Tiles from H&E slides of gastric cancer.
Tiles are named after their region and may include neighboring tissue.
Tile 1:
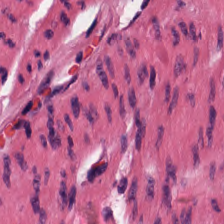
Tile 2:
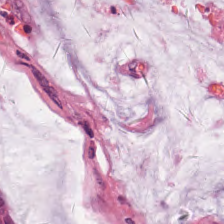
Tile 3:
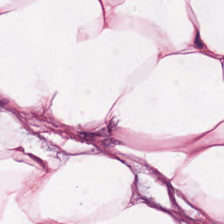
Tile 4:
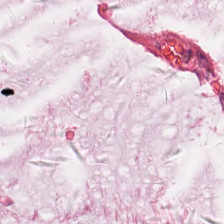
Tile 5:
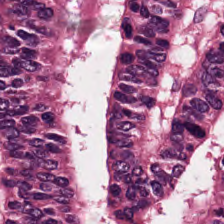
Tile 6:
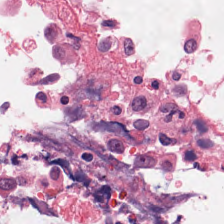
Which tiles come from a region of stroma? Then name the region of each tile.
None of them.
Tile 1: smooth muscle.
Tile 2: mucin.
Tile 3: adipose tissue.
Tile 4: mucin.
Tile 5: tumor epithelium.
Tile 6: debris.